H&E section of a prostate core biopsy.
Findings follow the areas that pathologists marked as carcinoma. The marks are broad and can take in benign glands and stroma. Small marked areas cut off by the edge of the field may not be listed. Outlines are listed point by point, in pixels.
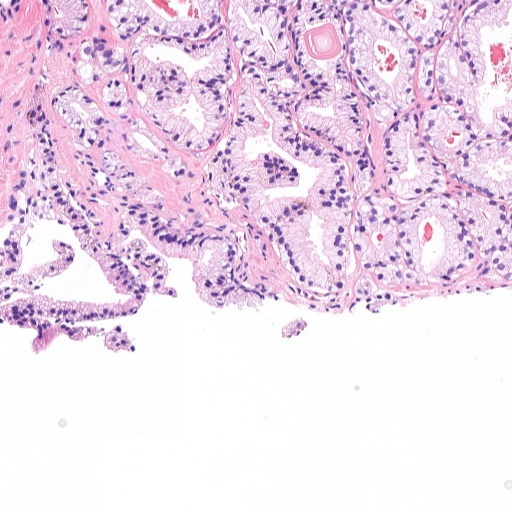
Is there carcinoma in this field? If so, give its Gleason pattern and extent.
Yes: adenocarcinoma, Gleason pattern 3.
Pattern 3 in about 65% of the tissue.
Pattern 3:
(34, 0) (73, 145) (167, 137) (291, 296) (423, 301) (511, 266) (511, 176) (481, 180) (511, 162) (511, 111) (468, 104) (511, 93) (511, 46) (471, 47) (511, 0)